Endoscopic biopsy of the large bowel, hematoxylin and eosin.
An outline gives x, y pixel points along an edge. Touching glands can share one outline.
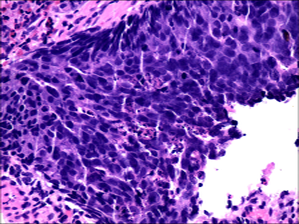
Tumor epithelium:
298,0 161,0 0,73 0,168 18,155 97,223 186,223 204,156 240,136 223,104 298,87
Impression: colorectal adenocarcinoma.